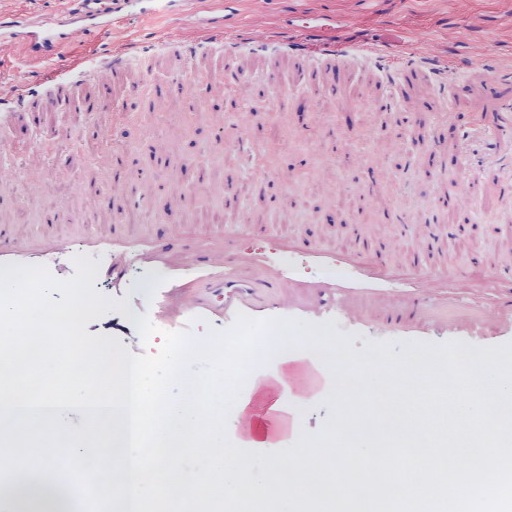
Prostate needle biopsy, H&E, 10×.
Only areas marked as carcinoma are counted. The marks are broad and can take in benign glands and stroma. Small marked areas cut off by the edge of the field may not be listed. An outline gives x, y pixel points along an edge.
No carcinoma. Benign prostate.